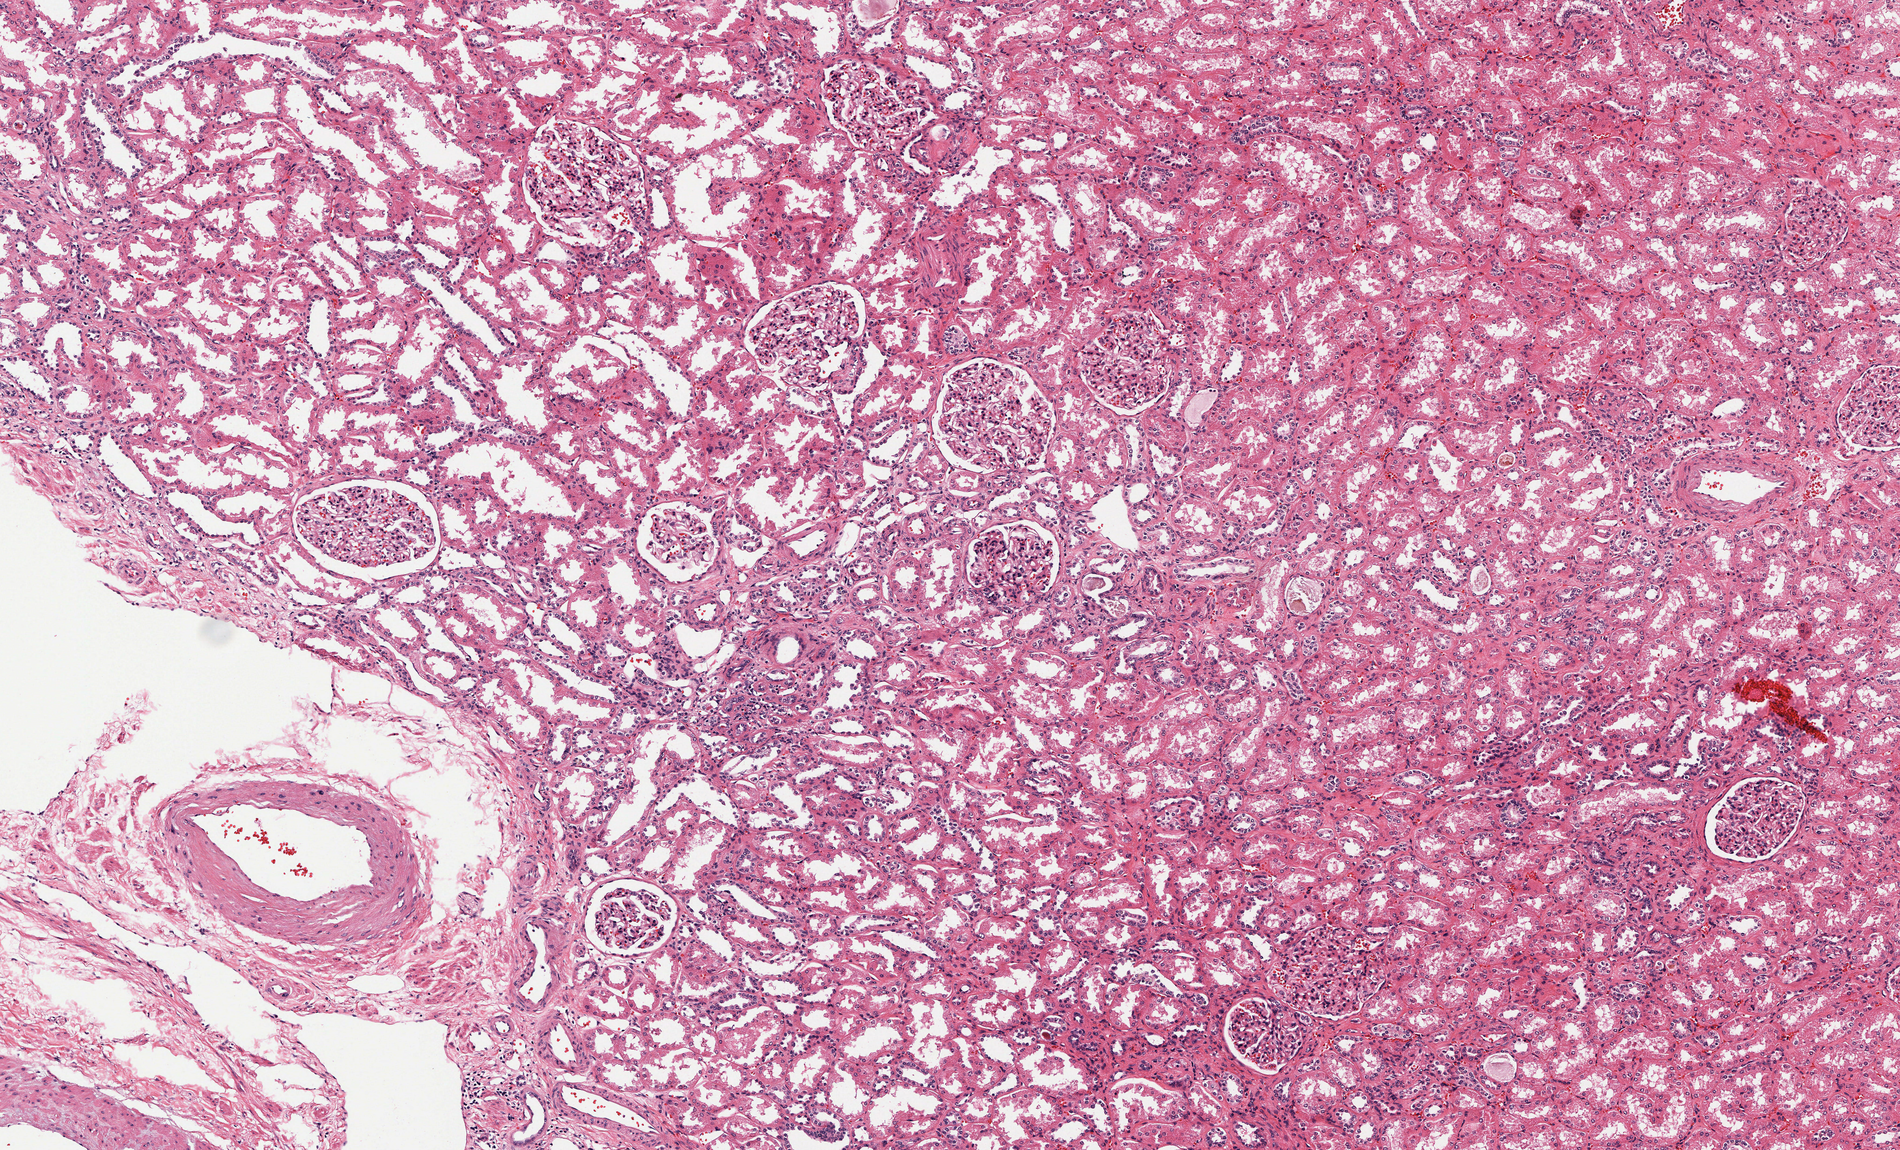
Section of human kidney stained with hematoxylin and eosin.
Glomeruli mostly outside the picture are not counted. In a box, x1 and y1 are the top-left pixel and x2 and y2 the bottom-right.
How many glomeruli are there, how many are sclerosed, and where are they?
14 glomeruli, none sclerosed.
Normal:
- x1=286 y1=473 x2=446 y2=588
- x1=518 y1=111 x2=650 y2=251
- x1=583 y1=875 x2=682 y2=958
- x1=636 y1=498 x2=722 y2=585
- x1=740 y1=278 x2=870 y2=407
- x1=816 y1=55 x2=935 y2=155
- x1=929 y1=352 x2=1059 y2=479
- x1=964 y1=516 x2=1064 y2=610
- x1=1074 y1=306 x2=1176 y2=418
- x1=1220 y1=992 x2=1305 y2=1081
- x1=1262 y1=922 x2=1387 y2=1021
- x1=1698 y1=774 x2=1808 y2=868
- x1=1772 y1=175 x2=1851 y2=269
- x1=1830 y1=361 x2=1899 y2=454 (cut by the edge)